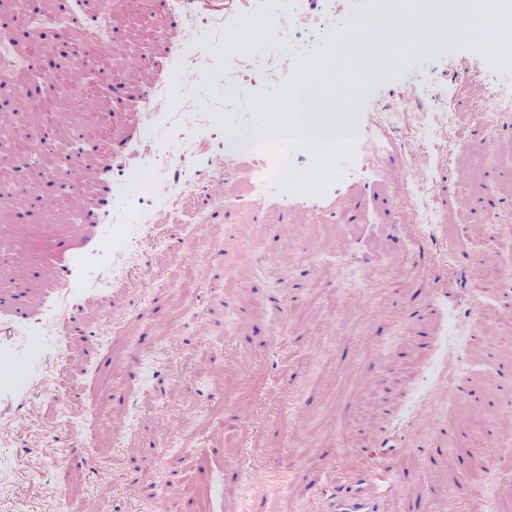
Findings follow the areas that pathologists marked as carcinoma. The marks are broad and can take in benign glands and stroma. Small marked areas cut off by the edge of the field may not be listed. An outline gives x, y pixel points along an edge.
Prostate biopsy, hematoxylin and eosin, 10×.
Benign prostatic tissue; no carcinoma.